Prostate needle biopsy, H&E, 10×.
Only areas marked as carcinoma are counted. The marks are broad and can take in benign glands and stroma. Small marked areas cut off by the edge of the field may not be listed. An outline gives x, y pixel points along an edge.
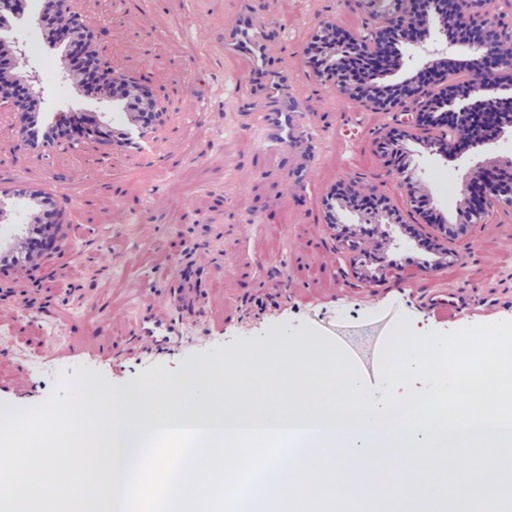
Benign prostatic tissue; no carcinoma.